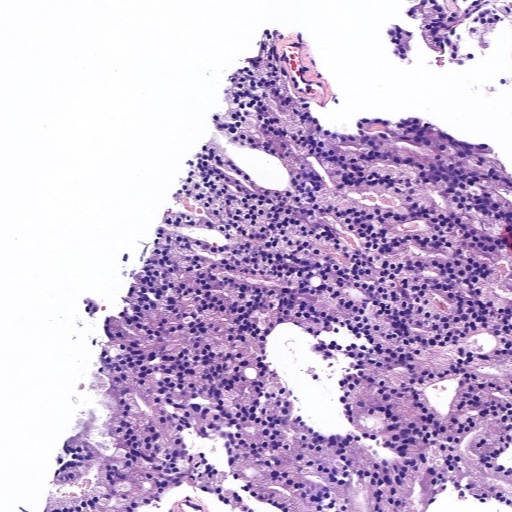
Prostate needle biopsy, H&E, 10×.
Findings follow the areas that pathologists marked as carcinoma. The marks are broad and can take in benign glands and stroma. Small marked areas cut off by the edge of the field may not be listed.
Adenocarcinoma of the prostate, Gleason pattern 4 in about 70% of the tissue.
Cribriform glands are present.